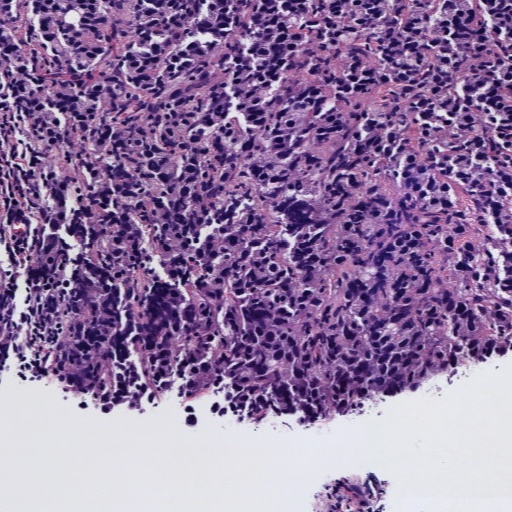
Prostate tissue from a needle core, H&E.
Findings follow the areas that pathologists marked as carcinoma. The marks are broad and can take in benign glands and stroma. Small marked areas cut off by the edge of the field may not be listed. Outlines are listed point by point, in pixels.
Prostatic adenocarcinoma, Gleason pattern 5 in nearly all of the tissue.
Pattern 5:
0,0 0,386 308,432 511,359 511,0